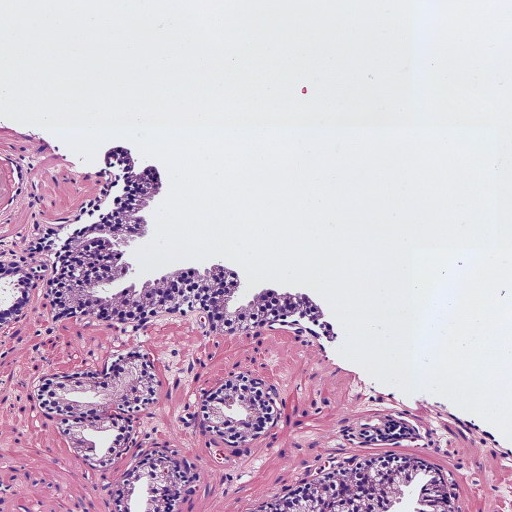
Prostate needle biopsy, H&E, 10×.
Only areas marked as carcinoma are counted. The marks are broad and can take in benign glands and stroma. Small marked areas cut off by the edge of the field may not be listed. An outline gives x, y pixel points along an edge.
Benign prostatic tissue; no carcinoma.